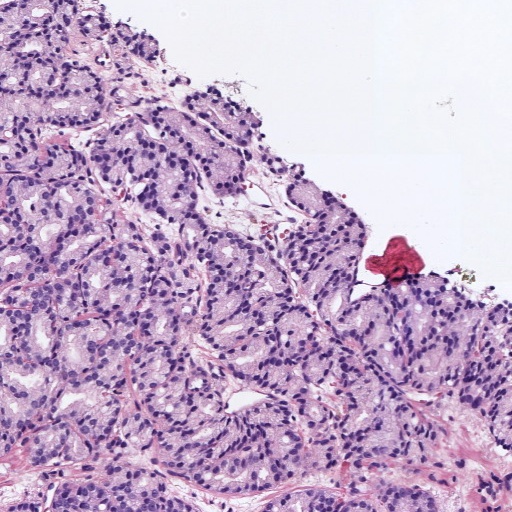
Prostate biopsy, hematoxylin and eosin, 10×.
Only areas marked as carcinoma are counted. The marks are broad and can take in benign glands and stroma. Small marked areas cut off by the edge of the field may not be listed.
Prostatic adenocarcinoma, Gleason pattern 4 in nearly all of the tissue.